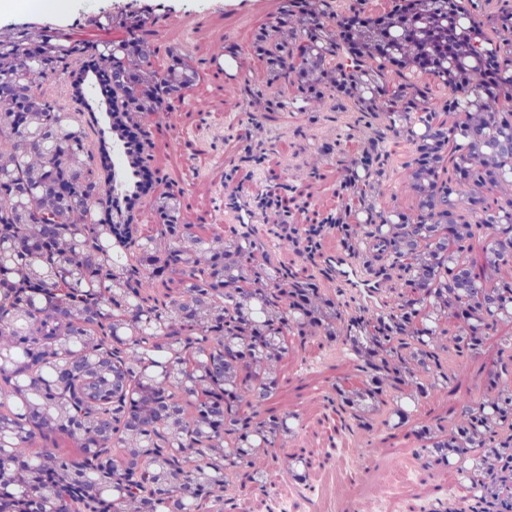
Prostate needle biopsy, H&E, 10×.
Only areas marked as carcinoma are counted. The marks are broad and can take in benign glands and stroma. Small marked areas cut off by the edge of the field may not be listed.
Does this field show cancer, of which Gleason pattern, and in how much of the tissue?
Yes: adenocarcinoma of the prostate, Gleason pattern 4.
Pattern 4 in about 85% of the tissue.